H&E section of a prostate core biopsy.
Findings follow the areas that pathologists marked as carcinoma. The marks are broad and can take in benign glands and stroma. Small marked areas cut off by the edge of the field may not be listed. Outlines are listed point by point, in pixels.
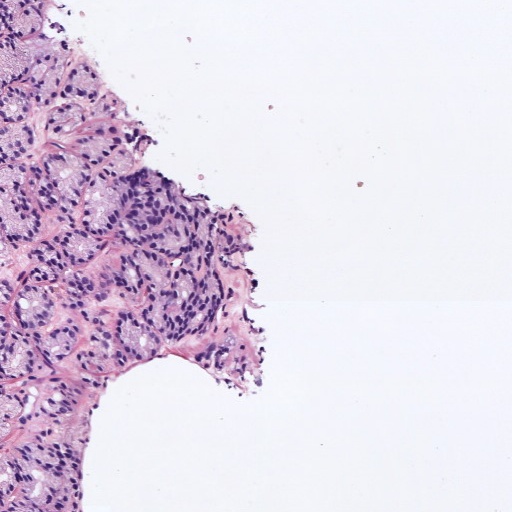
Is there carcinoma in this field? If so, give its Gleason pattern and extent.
Yes: prostatic adenocarcinoma, Gleason pattern 4.
Pattern 4 in nearly all of the tissue.
No cribriform glands.
Pattern 4:
0,0 0,511 86,511 111,384 155,361 239,399 265,384 259,229 213,201 201,170 183,183 148,163 161,142 69,34 82,8